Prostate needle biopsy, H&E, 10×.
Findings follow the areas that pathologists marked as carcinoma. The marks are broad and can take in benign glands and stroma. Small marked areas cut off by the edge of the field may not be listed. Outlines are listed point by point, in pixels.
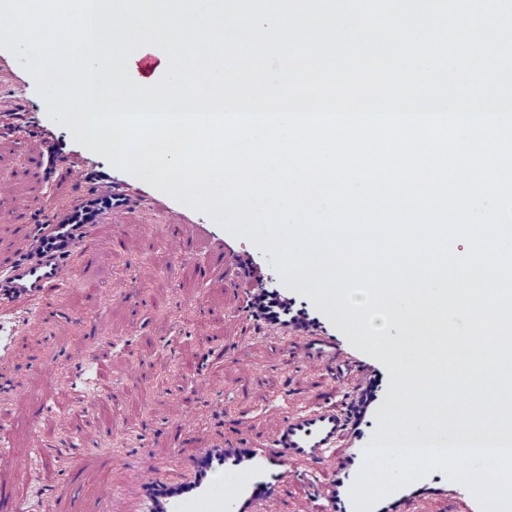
Benign prostatic tissue; no carcinoma.